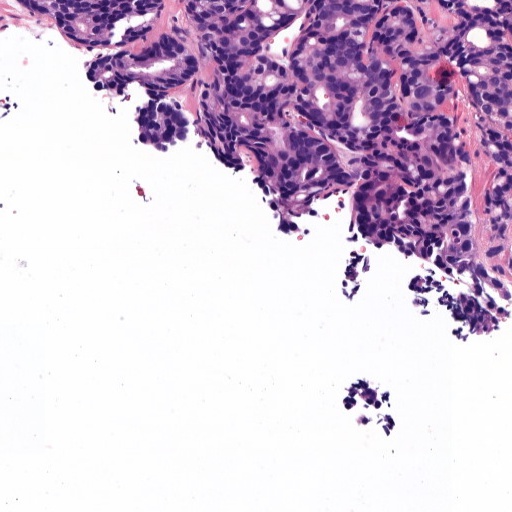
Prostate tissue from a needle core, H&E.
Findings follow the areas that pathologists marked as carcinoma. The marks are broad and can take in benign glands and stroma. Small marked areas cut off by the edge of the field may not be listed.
Adenocarcinoma, Gleason pattern 4 in about 30% of the tissue.
There is a cribriform component.